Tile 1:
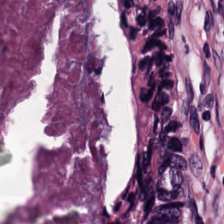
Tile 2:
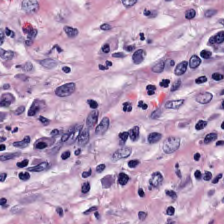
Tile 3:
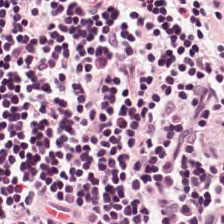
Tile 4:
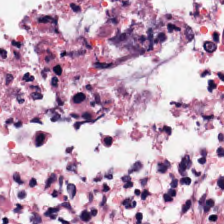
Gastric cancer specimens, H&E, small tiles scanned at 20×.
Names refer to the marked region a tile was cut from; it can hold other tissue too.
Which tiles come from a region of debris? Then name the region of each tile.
Tile 4.
Tile 1: tumor epithelium.
Tile 2: stroma.
Tile 3: lymphocyte aggregate.
Tile 4: debris.